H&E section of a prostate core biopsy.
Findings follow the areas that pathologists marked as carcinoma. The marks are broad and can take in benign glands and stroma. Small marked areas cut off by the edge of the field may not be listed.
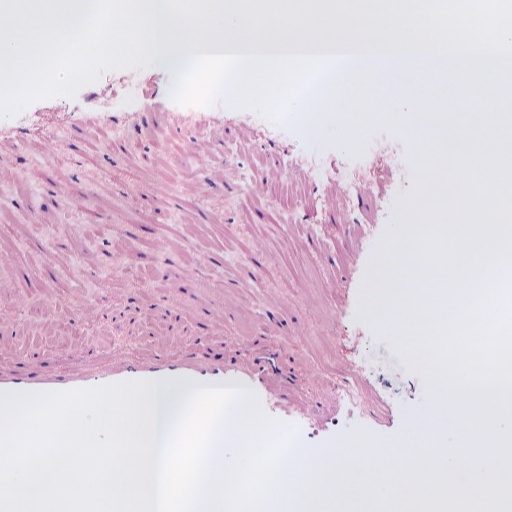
Benign prostatic tissue; no carcinoma.